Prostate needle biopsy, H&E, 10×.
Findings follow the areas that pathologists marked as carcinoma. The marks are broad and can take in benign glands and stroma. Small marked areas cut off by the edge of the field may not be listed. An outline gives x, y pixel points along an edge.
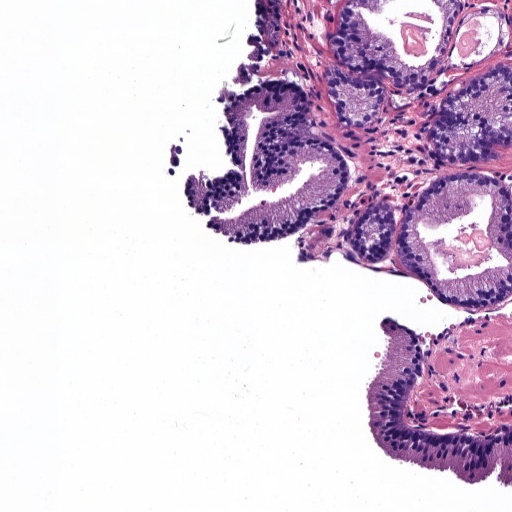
Adenocarcinoma of the prostate, Gleason pattern 3 in about 30% of the tissue.
Pattern 3:
315,0 329,16 328,56 363,80 424,92 451,68 471,73 511,63 511,0 428,0 427,9 389,16 384,28 375,28 374,18 392,0
511,146 491,156 492,174 438,171 399,197 367,200 347,226 351,255 405,263 471,315 501,307 511,296